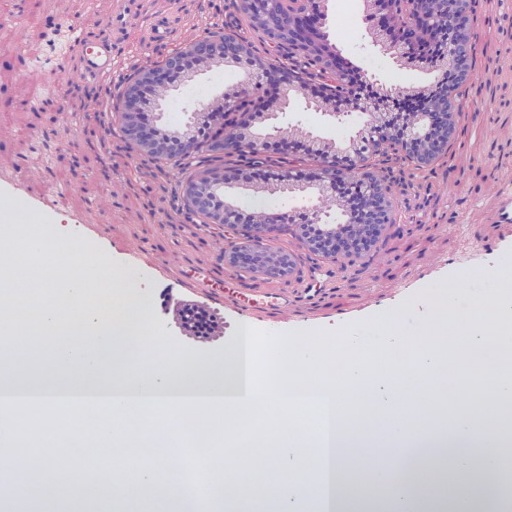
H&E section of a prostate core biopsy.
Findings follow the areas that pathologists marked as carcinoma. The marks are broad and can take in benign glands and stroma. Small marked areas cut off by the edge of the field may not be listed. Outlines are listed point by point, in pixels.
No carcinoma. Benign prostate.